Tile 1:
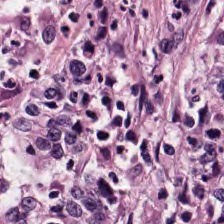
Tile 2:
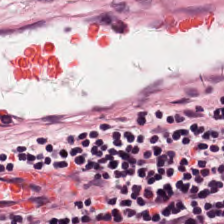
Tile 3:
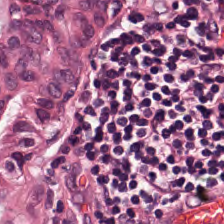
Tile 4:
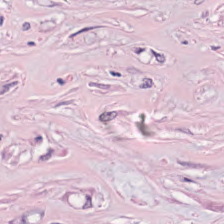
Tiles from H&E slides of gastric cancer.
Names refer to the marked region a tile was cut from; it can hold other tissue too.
Tile 1: tumor epithelium.
Tile 2: lymphocyte aggregate.
Tile 3: lymphocyte aggregate.
Tile 4: stroma.